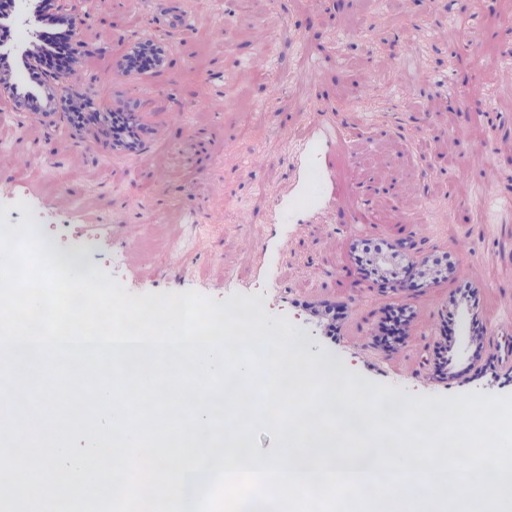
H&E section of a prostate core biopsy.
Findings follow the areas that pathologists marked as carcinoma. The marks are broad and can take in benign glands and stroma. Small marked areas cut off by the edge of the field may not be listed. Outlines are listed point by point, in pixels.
No carcinoma. Benign prostate.